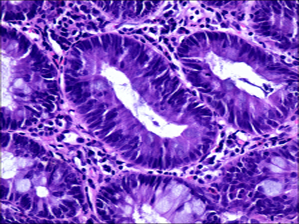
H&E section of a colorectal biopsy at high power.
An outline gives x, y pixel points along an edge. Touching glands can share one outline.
Diagnosis: low-grade intraepithelial neoplasia.
Epithelium:
0,19 19,20 23,19 24,14 31,18 42,0 0,0
0,26 0,129 15,129 53,108 56,70 23,34
0,133 0,198 14,199 39,216 72,216 82,200 70,168 37,143 18,134
72,46 66,91 110,145 149,168 170,169 197,159 212,143 211,112 198,107 191,92 169,75 159,54 112,33 80,38
92,0 106,11 111,11 115,16 122,14 128,15 131,17 134,17 139,13 143,15 147,14 148,11 152,7 154,7 156,3 159,1 159,0
97,198 108,223 219,223 201,189 179,178 132,174 102,187
183,39 177,54 187,79 221,114 229,112 235,128 252,133 252,125 260,133 277,127 298,102 298,74 261,48 222,32
223,178 224,189 229,190 234,204 250,206 275,223 298,223 298,163 253,151 245,154
259,0 261,8 255,13 253,26 255,32 262,36 268,35 279,47 298,47 298,4 295,0